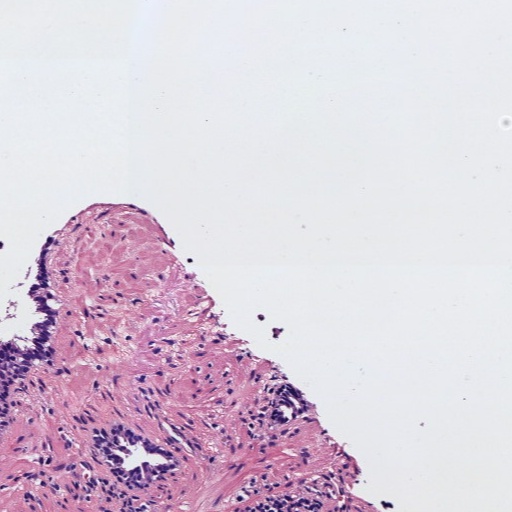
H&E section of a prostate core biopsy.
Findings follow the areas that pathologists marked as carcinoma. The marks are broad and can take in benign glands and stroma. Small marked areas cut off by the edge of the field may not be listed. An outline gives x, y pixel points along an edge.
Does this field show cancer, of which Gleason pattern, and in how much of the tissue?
Benign prostatic tissue; no carcinoma.